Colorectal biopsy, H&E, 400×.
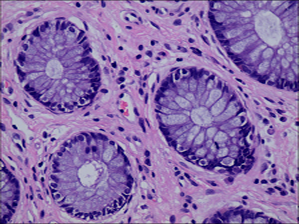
The tissue shows benign colorectal glands without dysplasia.